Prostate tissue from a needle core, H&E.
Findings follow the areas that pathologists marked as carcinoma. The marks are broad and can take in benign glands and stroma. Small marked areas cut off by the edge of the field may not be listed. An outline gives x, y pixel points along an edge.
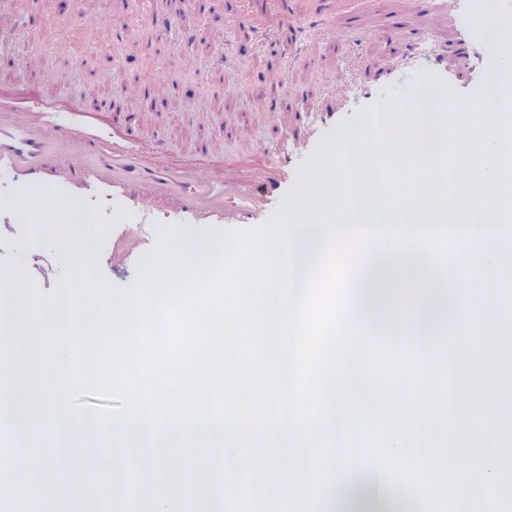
No carcinoma. Benign prostate.